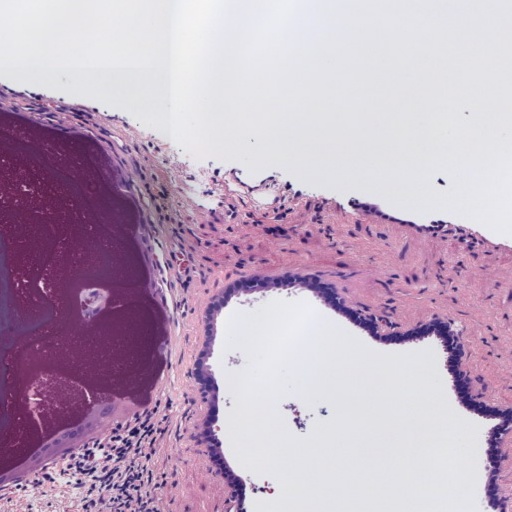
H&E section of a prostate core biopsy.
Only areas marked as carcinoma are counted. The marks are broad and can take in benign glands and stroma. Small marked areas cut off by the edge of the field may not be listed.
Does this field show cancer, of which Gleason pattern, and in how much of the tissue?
Benign prostatic tissue; no carcinoma.